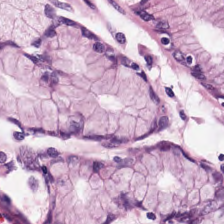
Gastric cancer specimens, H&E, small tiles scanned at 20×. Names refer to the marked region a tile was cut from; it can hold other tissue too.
Tissue class: normal mucosa.
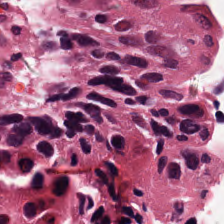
Tissue class: tumor epithelium.
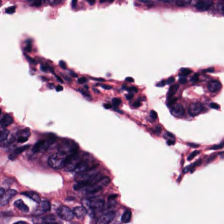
Tissue class: tumor epithelium.
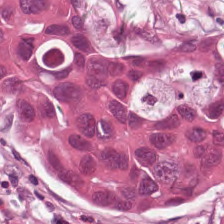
Tissue class: tumor epithelium.